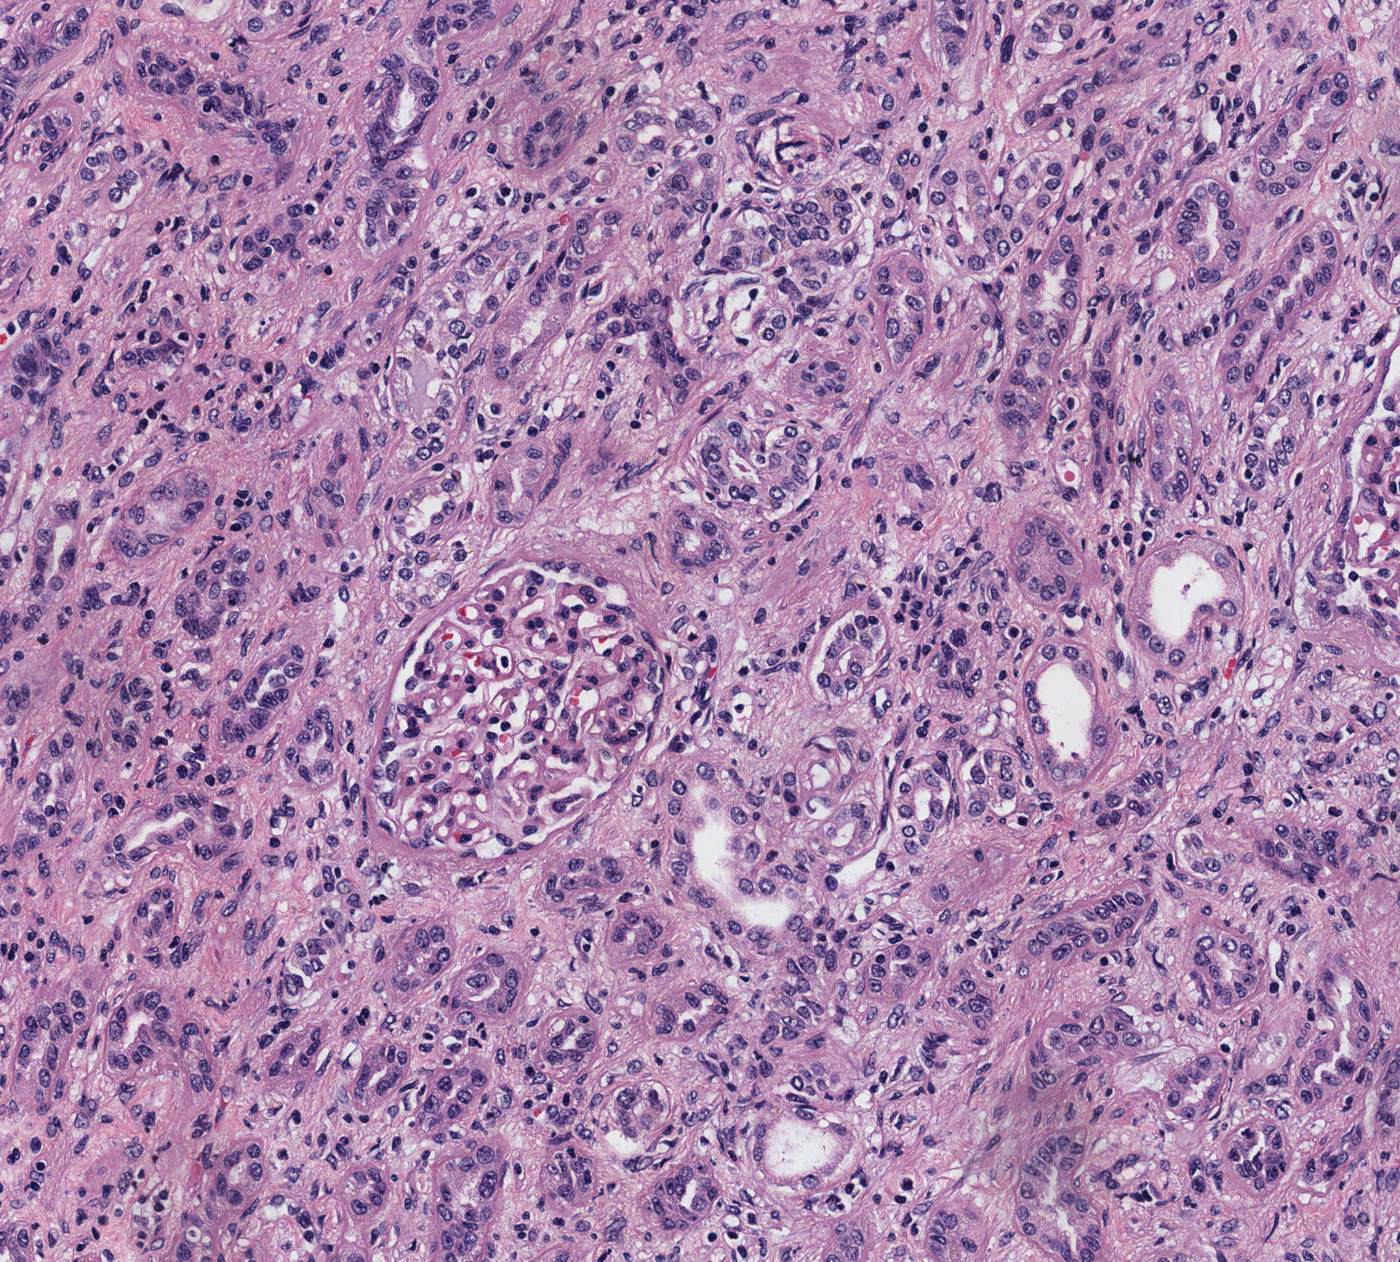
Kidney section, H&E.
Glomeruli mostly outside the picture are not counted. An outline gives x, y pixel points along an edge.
One non-sclerosed glomerulus.
Non-sclerosed:
- (633, 589) (545, 556) (490, 568) (435, 604) (381, 675) (353, 751) (360, 813) (378, 840) (430, 869) (502, 872) (557, 851) (626, 793) (661, 740) (665, 641)